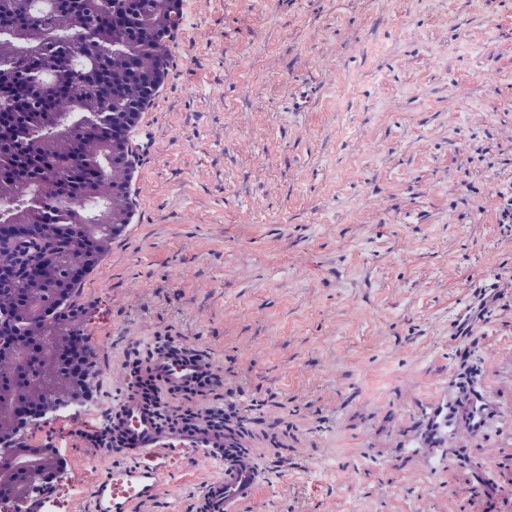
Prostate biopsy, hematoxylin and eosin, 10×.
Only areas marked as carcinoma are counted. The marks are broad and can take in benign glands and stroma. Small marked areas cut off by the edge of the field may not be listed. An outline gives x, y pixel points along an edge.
Prostatic adenocarcinoma, Gleason pattern 4 in about 20% of the tissue.
There is a cribriform component.
Pattern 4:
183,0 0,0 0,511 37,511 64,473 21,435 93,397 93,339 60,302 128,224